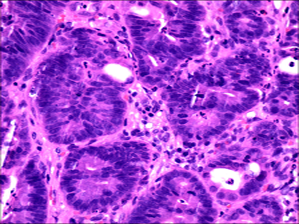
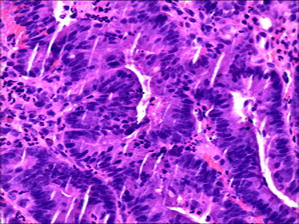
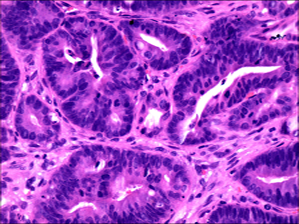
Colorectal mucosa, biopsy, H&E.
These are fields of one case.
Diagnosis: colorectal adenocarcinoma.